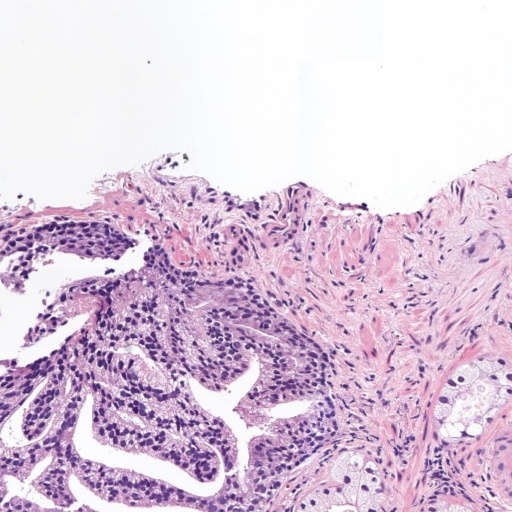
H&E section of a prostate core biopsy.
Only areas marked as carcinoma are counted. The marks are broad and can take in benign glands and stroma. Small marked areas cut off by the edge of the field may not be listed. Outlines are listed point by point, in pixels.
Adenocarcinoma, Gleason pattern 3 in about 15% of the tissue.
Pattern 3:
(511, 347) (488, 337) (451, 352) (414, 388) (393, 438) (338, 444) (290, 511) (489, 511) (481, 466) (511, 402)